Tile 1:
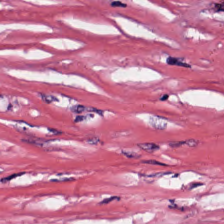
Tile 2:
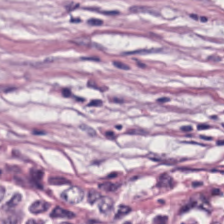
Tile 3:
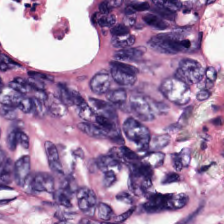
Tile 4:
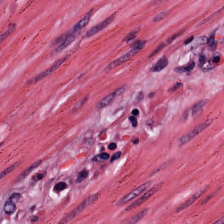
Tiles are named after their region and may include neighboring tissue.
Tiles from H&E slides of gastric cancer.
Tile 1: smooth muscle.
Tile 2: stroma.
Tile 3: tumor epithelium.
Tile 4: smooth muscle.